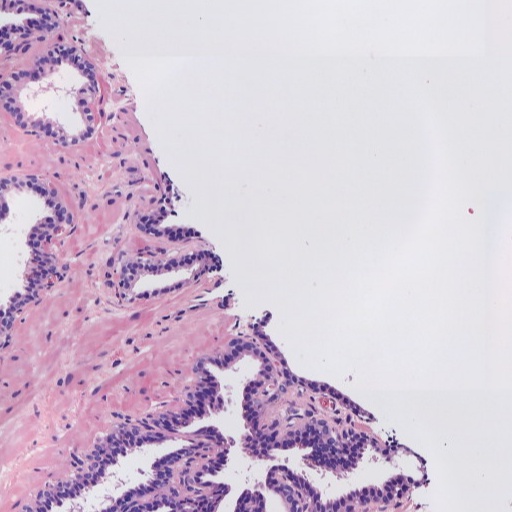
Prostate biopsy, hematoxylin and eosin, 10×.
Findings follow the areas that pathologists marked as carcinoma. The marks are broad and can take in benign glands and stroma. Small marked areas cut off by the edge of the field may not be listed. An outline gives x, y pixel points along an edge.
No carcinoma. Benign prostate.